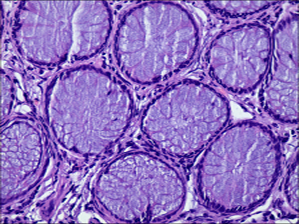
Colorectal biopsy, H&E, 400×.
The findings are those of normal colorectal mucosa.